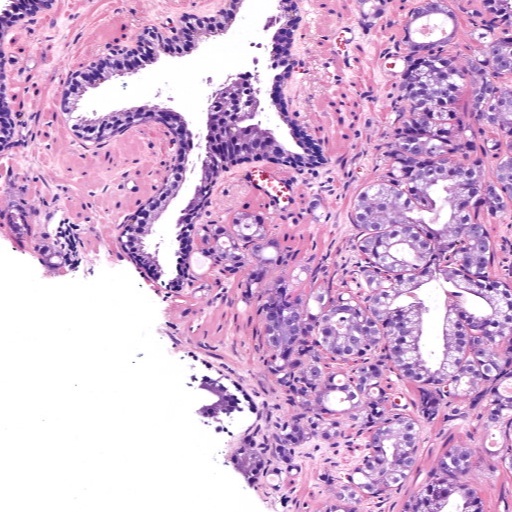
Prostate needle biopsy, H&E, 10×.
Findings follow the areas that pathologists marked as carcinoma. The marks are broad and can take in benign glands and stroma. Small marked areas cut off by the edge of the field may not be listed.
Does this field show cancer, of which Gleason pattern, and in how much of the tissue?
Yes: adenocarcinoma, Gleason pattern 4.
Pattern 4 in about 40% of the tissue.
Cribriform pattern: absent.